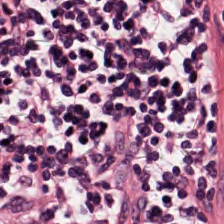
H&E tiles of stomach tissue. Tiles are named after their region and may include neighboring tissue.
Lymphocyte aggregate.
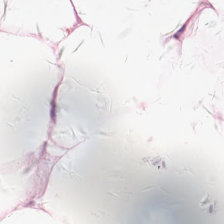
Adipose tissue.